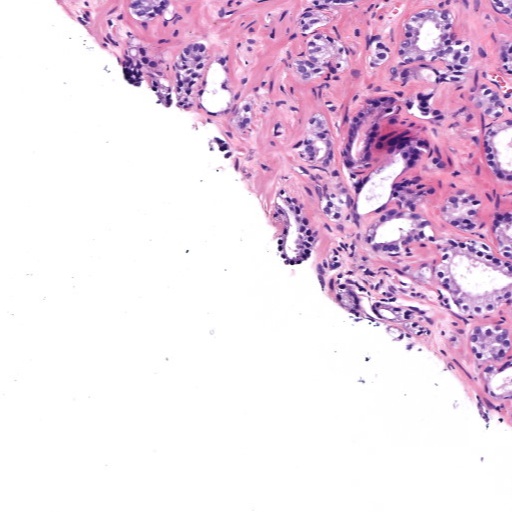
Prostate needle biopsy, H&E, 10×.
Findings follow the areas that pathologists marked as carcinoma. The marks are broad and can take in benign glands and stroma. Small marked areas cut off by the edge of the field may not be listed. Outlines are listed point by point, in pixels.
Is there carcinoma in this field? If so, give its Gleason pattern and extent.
Yes: adenocarcinoma of the prostate, Gleason pattern 3.
Pattern 3 in about 20% of the tissue.
Pattern 3:
418,0 399,34 396,59 400,66 447,61 436,97 447,120 442,151 449,175 396,212 389,207 365,226 364,240 389,255 438,239 440,208 453,192 468,187 483,197 494,220 497,251 511,261 511,165 503,162 503,152 511,151 511,115 492,126 469,105 467,93 477,79 511,76 511,0